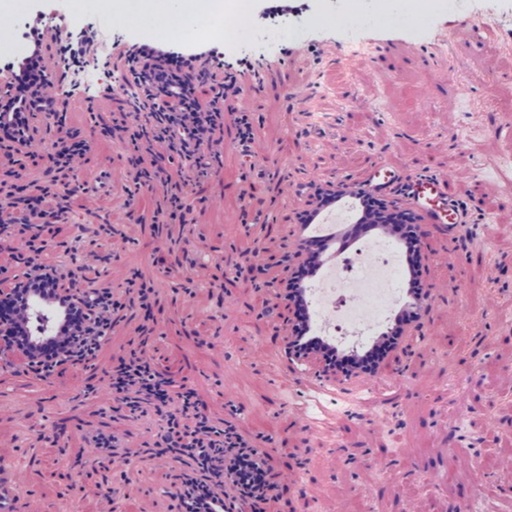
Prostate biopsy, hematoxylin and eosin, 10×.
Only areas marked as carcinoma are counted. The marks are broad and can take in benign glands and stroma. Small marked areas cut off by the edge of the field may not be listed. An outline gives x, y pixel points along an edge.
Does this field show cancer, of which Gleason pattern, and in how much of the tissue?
No carcinoma. Benign prostate.